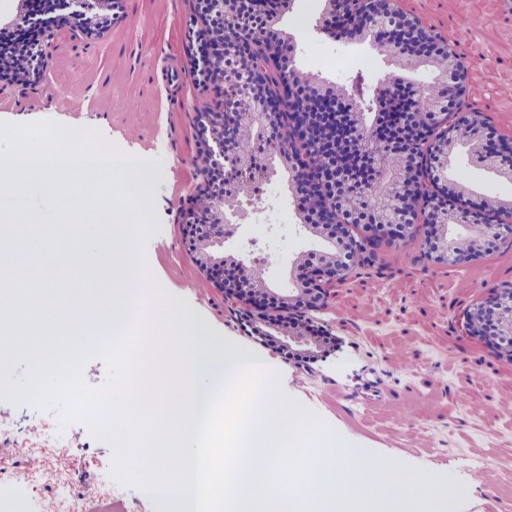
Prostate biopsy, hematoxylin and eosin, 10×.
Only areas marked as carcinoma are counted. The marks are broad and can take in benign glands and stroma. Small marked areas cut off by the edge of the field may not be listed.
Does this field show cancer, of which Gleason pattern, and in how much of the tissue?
Benign prostatic tissue; no carcinoma.